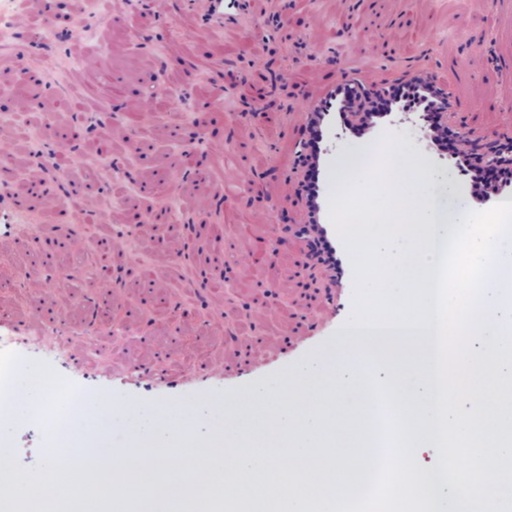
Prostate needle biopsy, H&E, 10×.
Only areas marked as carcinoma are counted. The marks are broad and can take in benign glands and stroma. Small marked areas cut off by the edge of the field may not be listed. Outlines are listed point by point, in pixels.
Benign prostatic tissue; no carcinoma.